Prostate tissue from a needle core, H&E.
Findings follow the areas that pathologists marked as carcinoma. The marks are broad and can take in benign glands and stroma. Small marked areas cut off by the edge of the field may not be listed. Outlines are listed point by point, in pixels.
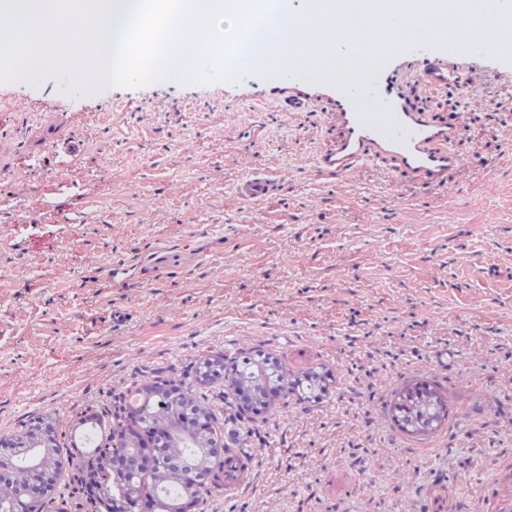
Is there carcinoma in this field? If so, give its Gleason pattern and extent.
Yes: adenocarcinoma of the prostate, Gleason pattern 4.
Pattern 4 in about 20% of the tissue.
Cribriform pattern: absent.
Pattern 4:
(344, 347) (284, 326) (66, 397) (2, 404) (0, 511) (214, 511) (248, 487) (283, 504) (265, 477) (267, 450) (338, 375)